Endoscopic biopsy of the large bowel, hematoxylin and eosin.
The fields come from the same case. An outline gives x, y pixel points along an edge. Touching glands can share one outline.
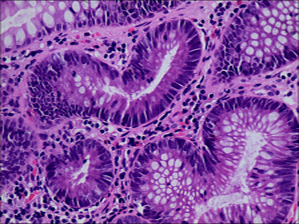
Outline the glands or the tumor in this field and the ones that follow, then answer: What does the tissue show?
Epithelium in the picture above:
0,52 76,25 128,24 184,0 0,0
0,116 0,191 24,172 35,143 34,134 22,119
187,20 155,27 133,47 130,64 121,72 86,53 50,55 29,78 28,109 41,128 72,114 133,127 146,122 191,78 201,46
91,139 78,141 47,166 50,189 61,201 75,207 99,200 112,180 109,153
293,113 266,98 227,99 205,119 202,157 179,138 147,144 130,173 144,210 110,223 283,223 298,167
298,0 250,0 215,51 217,67 212,84 271,70 298,58
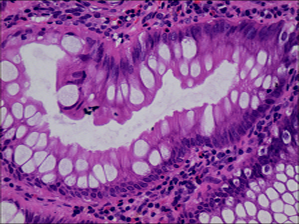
Epithelium in the picture above:
298,21 190,20 129,45 95,28 0,32 0,165 92,200 160,183 193,147 232,146 279,101
0,201 0,223 99,223 75,219 66,221 56,217 42,218 14,204
298,105 262,156 177,222 298,223
Low-grade intraepithelial neoplasia.